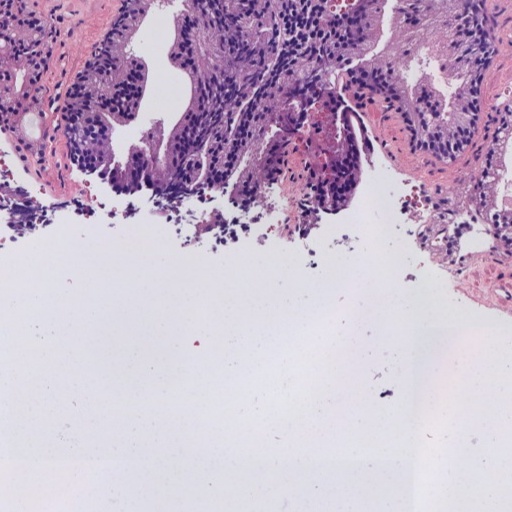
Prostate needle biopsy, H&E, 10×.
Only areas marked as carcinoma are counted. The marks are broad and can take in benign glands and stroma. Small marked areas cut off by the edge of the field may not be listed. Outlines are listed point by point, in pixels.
Diagnosis: prostatic adenocarcinoma
Gleason pattern 4: about 15% of the tissue
Pattern 4:
(0, 0) (0, 150) (23, 187) (47, 191) (55, 175) (51, 82) (67, 38) (63, 15) (78, 0)
(511, 85) (488, 121) (480, 168) (468, 181) (444, 245) (444, 269) (484, 269) (497, 257) (511, 260)